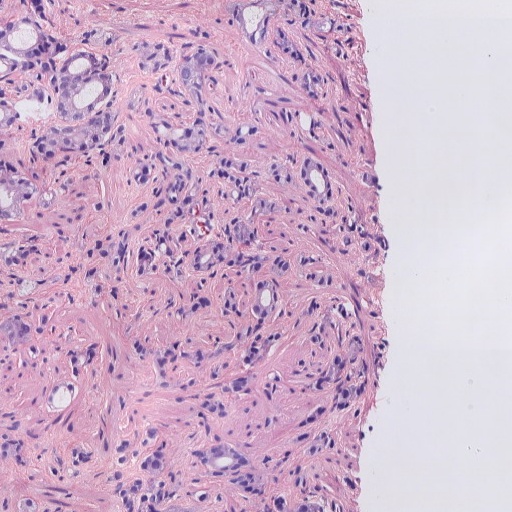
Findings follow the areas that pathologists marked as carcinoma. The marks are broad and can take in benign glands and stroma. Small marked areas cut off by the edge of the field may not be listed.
Prostate biopsy, hematoxylin and eosin, 10×.
Adenocarcinoma, Gleason pattern 5 in nearly all of the tissue.